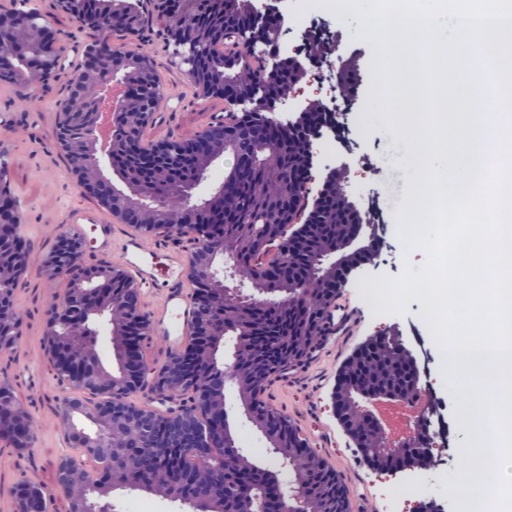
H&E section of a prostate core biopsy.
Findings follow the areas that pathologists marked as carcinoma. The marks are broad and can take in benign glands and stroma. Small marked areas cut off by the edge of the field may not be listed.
Diagnosis: prostatic adenocarcinoma
Gleason pattern 4: about 70% of the tissue
No cribriform glands.